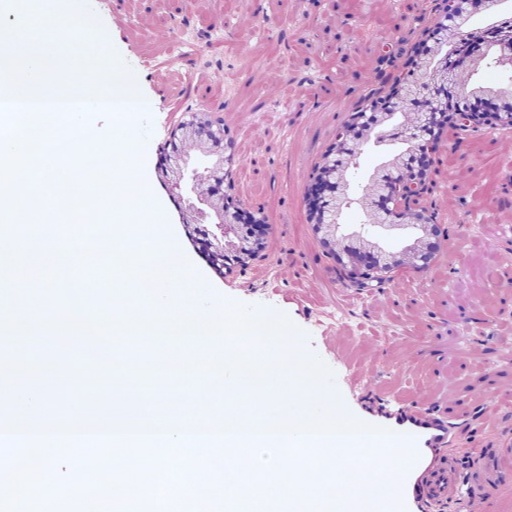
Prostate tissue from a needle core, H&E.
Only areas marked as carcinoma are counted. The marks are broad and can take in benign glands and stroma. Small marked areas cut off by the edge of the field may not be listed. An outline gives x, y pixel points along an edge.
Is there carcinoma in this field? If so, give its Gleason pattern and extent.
Benign prostatic tissue; no carcinoma.